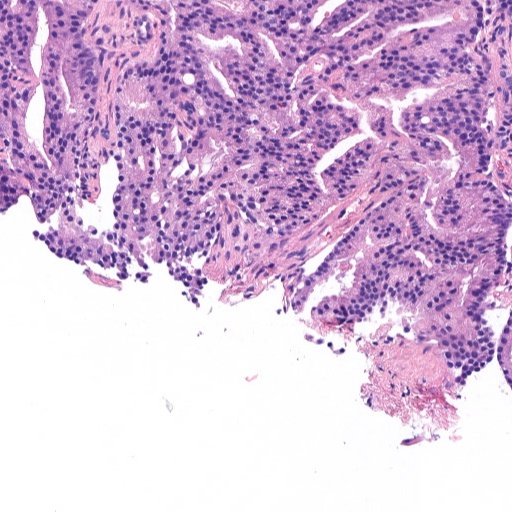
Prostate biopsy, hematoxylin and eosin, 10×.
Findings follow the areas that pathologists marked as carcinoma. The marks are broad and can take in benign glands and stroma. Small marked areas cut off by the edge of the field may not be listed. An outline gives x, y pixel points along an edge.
Adenocarcinoma, Gleason pattern 4 in about 85% of the tissue.
Pattern 4:
(0, 0) (0, 197) (89, 199) (122, 166) (152, 250) (253, 262) (333, 320) (408, 305) (454, 363) (511, 373) (511, 0)